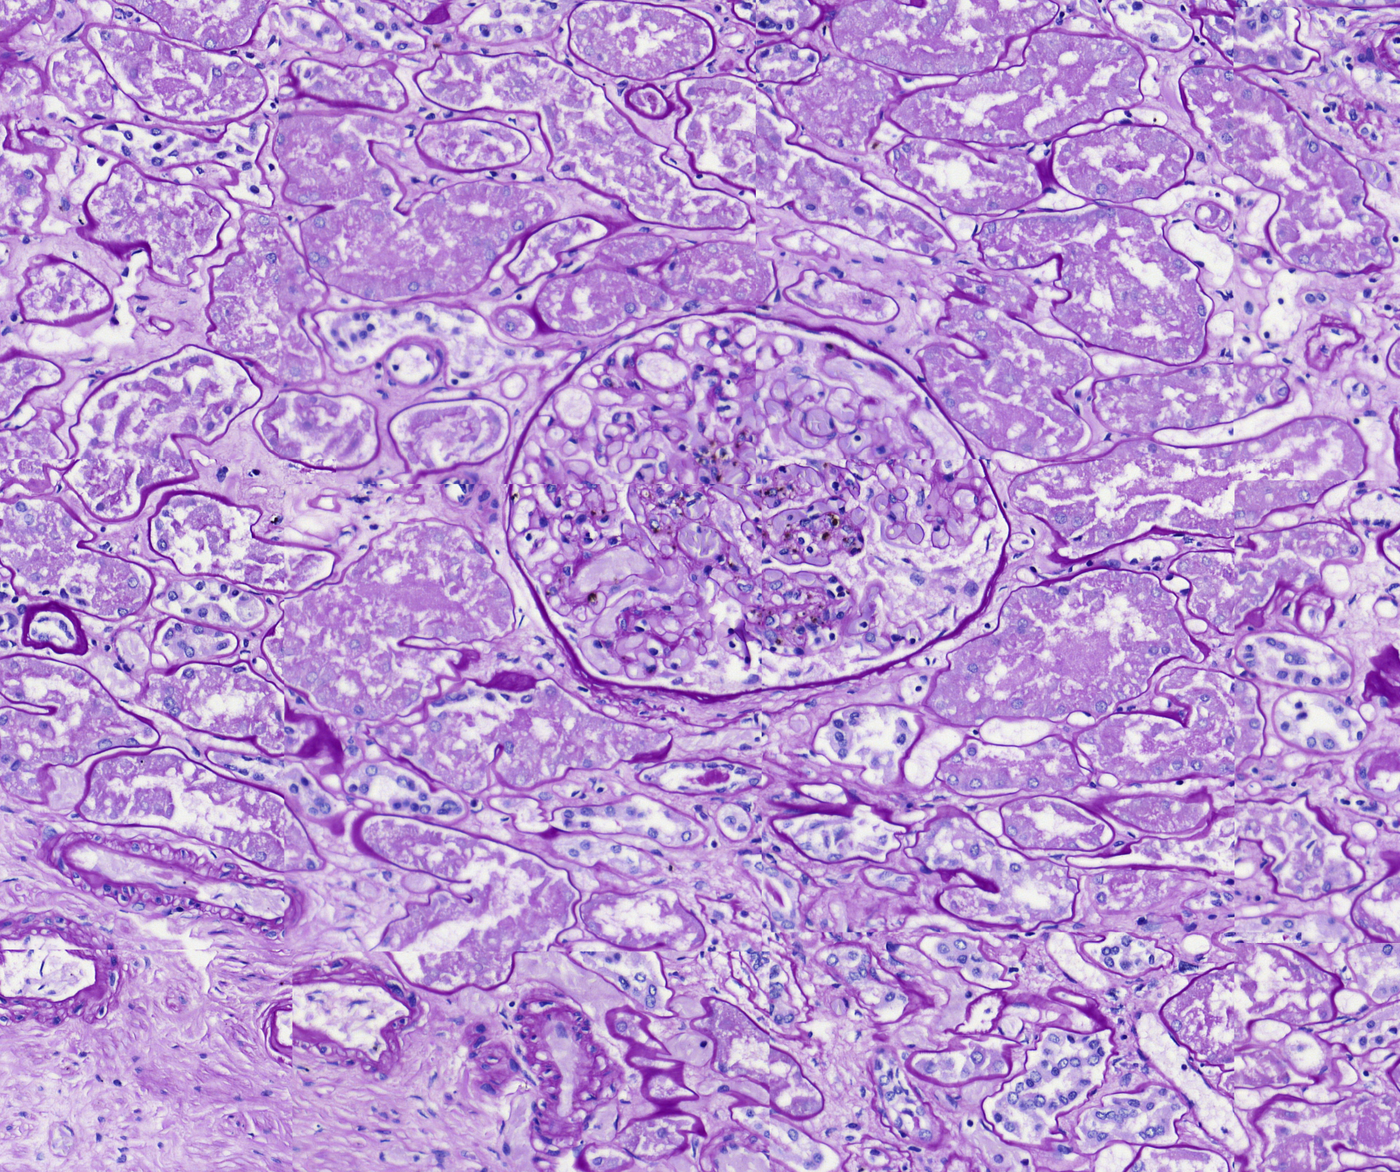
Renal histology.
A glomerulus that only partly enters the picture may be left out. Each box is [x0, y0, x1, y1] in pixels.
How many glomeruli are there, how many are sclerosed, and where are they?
One non-sclerosed glomerulus.
Non-sclerosed:
- [505, 306, 1006, 707]